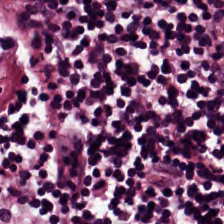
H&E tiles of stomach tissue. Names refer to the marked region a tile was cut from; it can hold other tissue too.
Tissue type: lymphocyte aggregate.
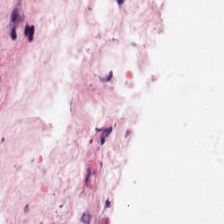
Tissue type: mucus.
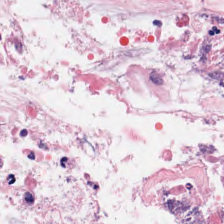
Tissue type: debris.
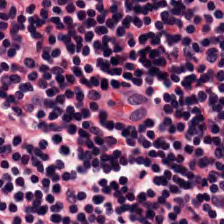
Tissue type: lymphocyte aggregate.
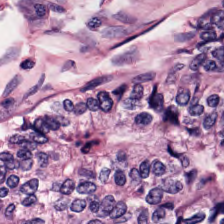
Tissue type: tumor epithelium.
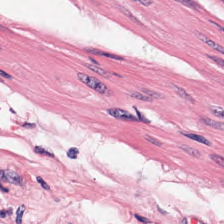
Tissue type: muscle.
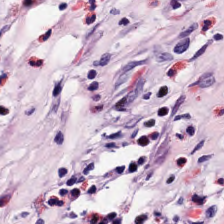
Tissue type: stroma.
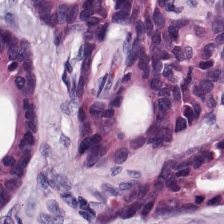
Tissue type: tumor epithelium.